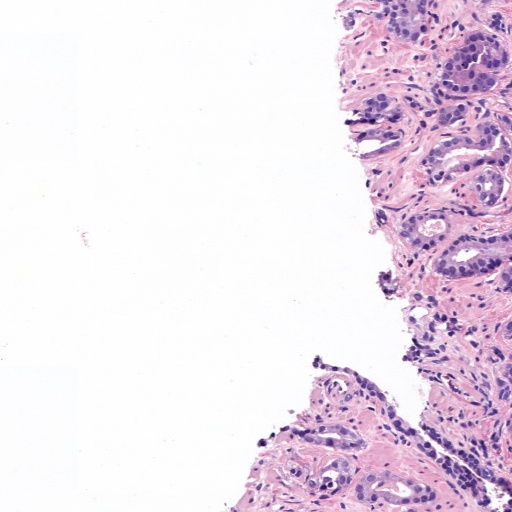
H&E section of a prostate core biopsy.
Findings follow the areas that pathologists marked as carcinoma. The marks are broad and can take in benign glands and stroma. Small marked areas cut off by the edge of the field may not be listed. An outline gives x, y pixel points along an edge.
Diagnosis: prostatic adenocarcinoma
Gleason pattern 3: about 20% of the tissue
Gleason pattern 4: about 5% of the tissue
Pattern 3:
284,428 290,439 323,454 326,462 313,472 306,471 303,480 323,496 341,496 344,511 377,511 401,506 403,511 429,511 438,497 436,487 413,472 384,464 352,469 351,463 368,449 369,440 351,425 327,421
498,122 487,119 476,126 471,136 448,135 427,151 419,165 422,185 441,184 456,176 465,176 468,188 459,201 445,210 418,207 405,214 394,234 404,249 433,254 432,251 450,237 457,220 476,208 498,201 501,190 511,184 511,141
Pattern 4:
511,227 503,232 482,237 473,232 463,234 434,254 436,257 429,268 430,277 436,282 451,283 494,272 495,289 501,293 511,293